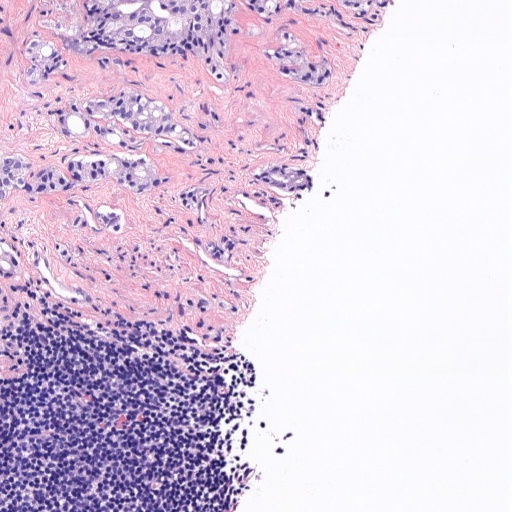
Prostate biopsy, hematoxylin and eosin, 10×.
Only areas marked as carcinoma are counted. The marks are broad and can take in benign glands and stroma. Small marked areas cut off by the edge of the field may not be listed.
Adenocarcinoma of the prostate, Gleason pattern 4 in about 20% of the tissue.
Cribriform glands are present.